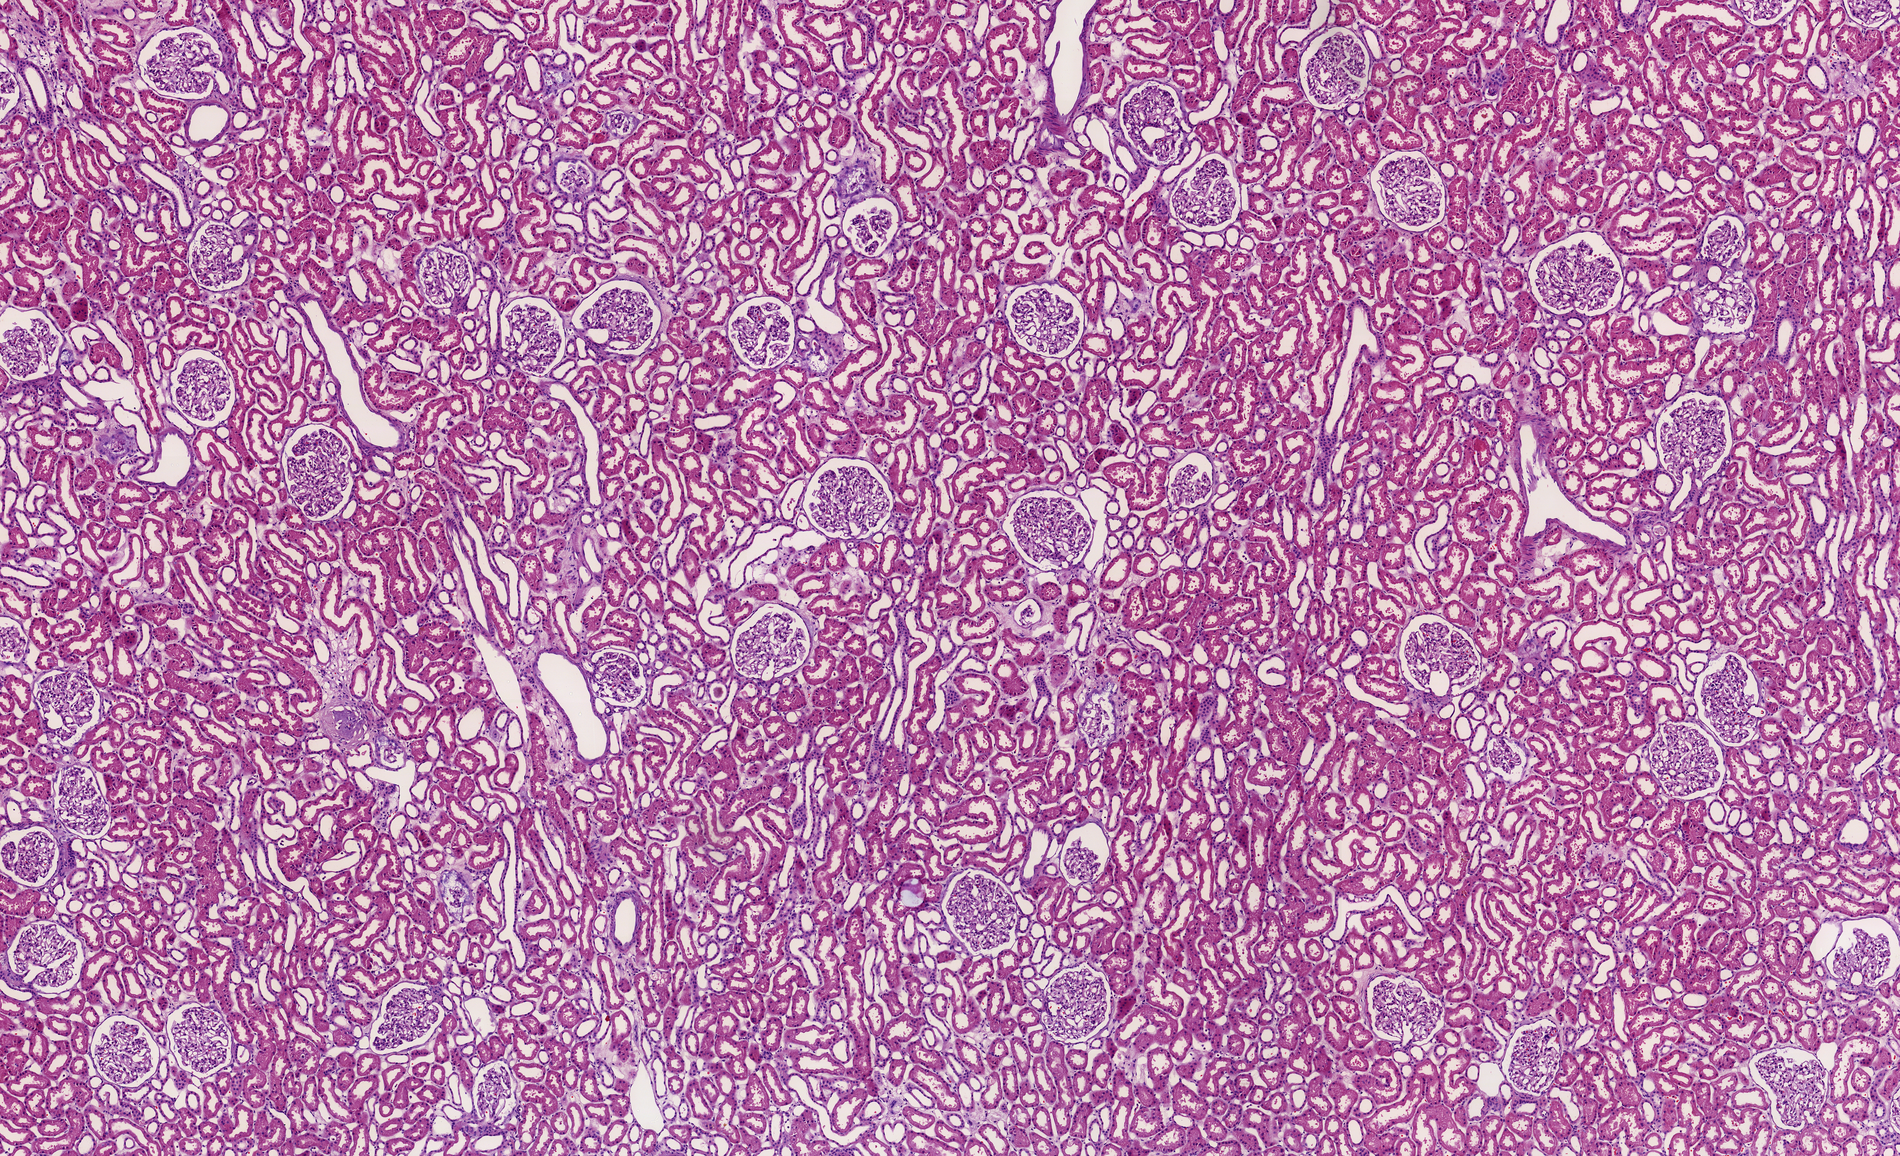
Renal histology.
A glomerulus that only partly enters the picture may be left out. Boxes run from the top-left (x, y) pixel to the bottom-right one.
46 glomeruli, none sclerosed.
Normal:
- (0, 306) to (63, 383) (cut by the edge)
- (0, 820) to (63, 888) (cut by the edge)
- (8, 914) to (86, 995)
- (29, 669) to (100, 745)
- (52, 759) to (112, 841)
- (92, 1013) to (160, 1091)
- (133, 20) to (227, 103)
- (165, 1000) to (235, 1083)
- (167, 344) to (237, 433)
- (187, 219) to (253, 293)
- (279, 422) to (357, 522)
- (324, 701) to (372, 748)
- (365, 978) to (445, 1058)
- (418, 242) to (474, 309)
- (471, 1059) to (518, 1123)
- (497, 295) to (567, 379)
- (553, 156) to (594, 200)
- (573, 274) to (665, 359)
- (588, 645) to (649, 710)
- (603, 110) to (636, 137)
- (723, 295) to (797, 372)
- (732, 600) to (813, 681)
- (802, 456) to (897, 543)
- (841, 194) to (900, 261)
- (940, 867) to (1019, 957)
- (1001, 487) to (1094, 573)
- (1002, 280) to (1090, 364)
- (1041, 961) to (1114, 1044)
- (1058, 819) to (1109, 894)
- (1116, 78) to (1191, 166)
- (1166, 450) to (1214, 511)
- (1168, 152) to (1243, 232)
- (1297, 27) to (1373, 110)
- (1366, 974) to (1452, 1052)
- (1368, 147) to (1450, 233)
- (1397, 614) to (1484, 699)
- (1484, 737) to (1528, 785)
- (1502, 1014) to (1565, 1099)
- (1527, 229) to (1626, 319)
- (1647, 720) to (1727, 803)
- (1655, 390) to (1735, 483)
- (1691, 651) to (1761, 747)
- (1692, 280) to (1755, 337)
- (1701, 212) to (1746, 267)
- (1746, 1043) to (1832, 1134)
- (1825, 911) to (1899, 993) (cut by the edge)